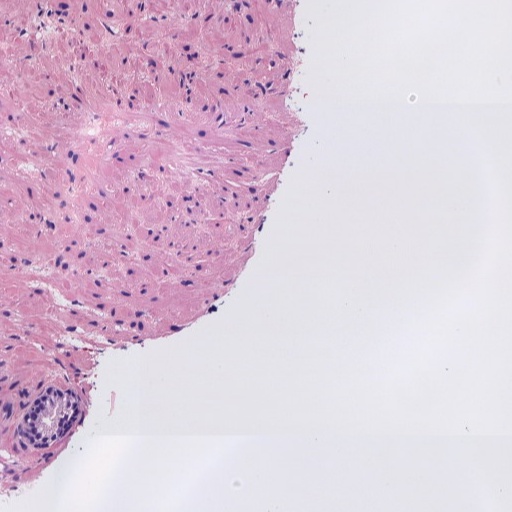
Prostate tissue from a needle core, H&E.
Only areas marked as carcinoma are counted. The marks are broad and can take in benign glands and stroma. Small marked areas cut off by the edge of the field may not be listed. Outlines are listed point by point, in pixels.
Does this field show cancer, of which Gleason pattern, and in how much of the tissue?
No carcinoma. Benign prostate.